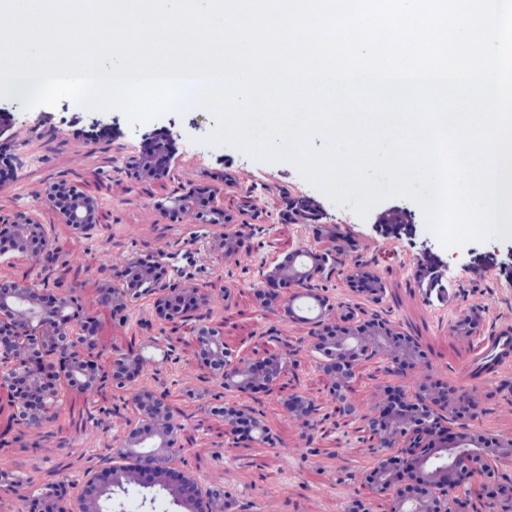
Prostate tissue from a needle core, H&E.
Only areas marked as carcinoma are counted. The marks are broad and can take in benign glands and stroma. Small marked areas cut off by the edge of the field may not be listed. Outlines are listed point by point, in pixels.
Prostatic adenocarcinoma, Gleason pattern 4 in nearly all of the tissue.
No cribriform glands.
Pattern 4:
(0, 116) (0, 511) (511, 511) (511, 268) (418, 227) (158, 199)